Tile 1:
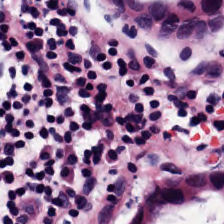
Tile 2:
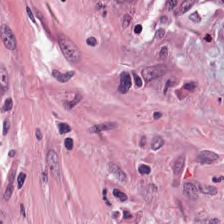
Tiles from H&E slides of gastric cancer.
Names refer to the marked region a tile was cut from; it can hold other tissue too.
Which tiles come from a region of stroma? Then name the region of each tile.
Tile 2.
Tile 1: lymphocyte aggregate.
Tile 2: stroma.